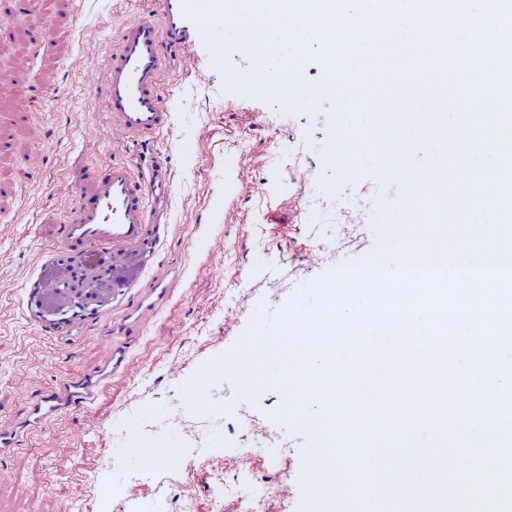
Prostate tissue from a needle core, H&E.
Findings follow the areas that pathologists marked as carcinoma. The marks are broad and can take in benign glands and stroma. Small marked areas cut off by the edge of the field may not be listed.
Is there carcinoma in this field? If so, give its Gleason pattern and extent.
No carcinoma. Benign prostate.